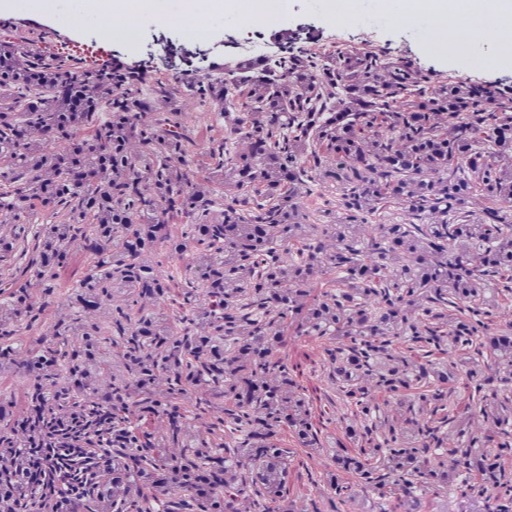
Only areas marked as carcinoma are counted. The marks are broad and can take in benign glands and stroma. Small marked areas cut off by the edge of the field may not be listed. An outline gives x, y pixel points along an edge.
Prostate needle biopsy, H&E, 10×.
Adenocarcinoma, Gleason pattern 5 in nearly all of the tissue.
Pattern 5:
0,56 0,511 511,511 511,101 303,74 144,92